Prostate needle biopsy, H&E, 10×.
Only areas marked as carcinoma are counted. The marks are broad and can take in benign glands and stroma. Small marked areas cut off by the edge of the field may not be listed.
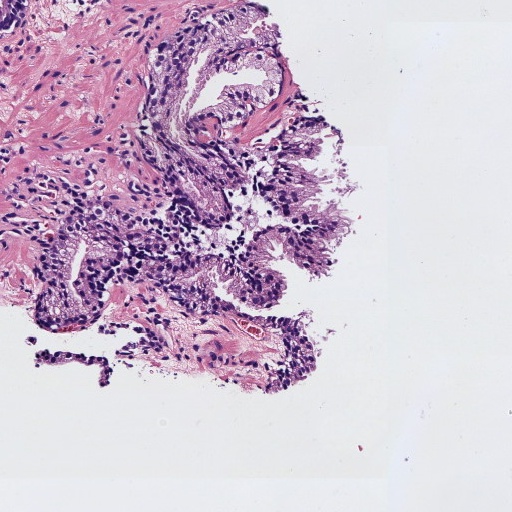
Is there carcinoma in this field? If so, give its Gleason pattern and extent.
Benign prostatic tissue; no carcinoma.